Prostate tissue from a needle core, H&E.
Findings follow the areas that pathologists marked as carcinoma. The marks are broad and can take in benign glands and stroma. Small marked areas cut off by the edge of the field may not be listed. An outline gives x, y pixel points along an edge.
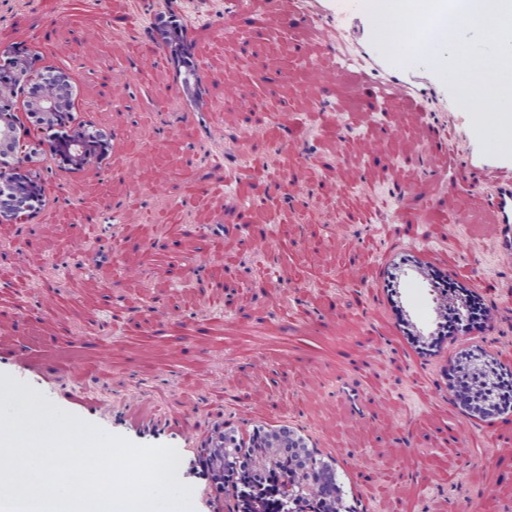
Adenocarcinoma of the prostate, Gleason pattern 3 in about 10% and pattern 4 in about 10% of the tissue.
Pattern 3:
(194, 444) (190, 457) (194, 470) (226, 485) (239, 511) (366, 511) (362, 489) (350, 469) (298, 425) (280, 417) (210, 420)
(392, 247) (378, 266) (378, 280) (394, 332) (418, 360) (433, 359) (451, 347) (443, 357) (443, 385) (459, 411) (476, 420) (487, 435) (495, 511) (501, 511) (500, 435) (511, 414) (511, 365) (499, 352) (479, 349) (465, 337) (490, 329) (493, 313) (484, 295) (470, 283) (444, 272) (424, 256)
Pattern 4:
(38, 42) (0, 53) (2, 238) (15, 237) (44, 217) (51, 202) (51, 173) (78, 169) (102, 174) (116, 155) (111, 135) (84, 119) (82, 77) (64, 64) (44, 66) (49, 48)
(147, 0) (147, 47) (171, 99) (185, 117) (201, 120) (201, 127) (205, 99) (204, 60) (193, 27) (187, 20) (184, 0)